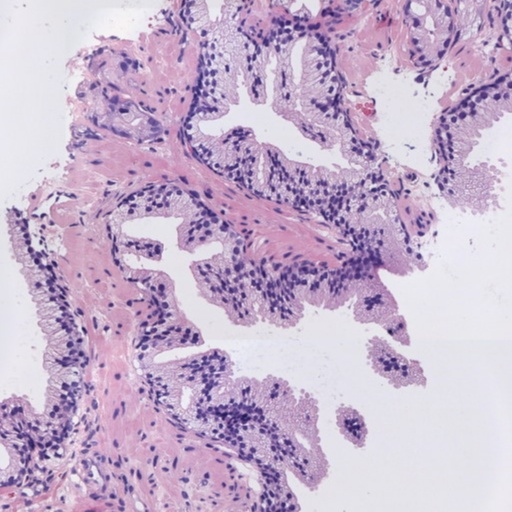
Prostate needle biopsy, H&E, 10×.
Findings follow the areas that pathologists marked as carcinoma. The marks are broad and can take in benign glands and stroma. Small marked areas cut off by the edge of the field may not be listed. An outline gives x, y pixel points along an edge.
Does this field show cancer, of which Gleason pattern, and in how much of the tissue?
Yes: adenocarcinoma, Gleason pattern 4.
Pattern 4 in under 5% of the tissue.
No cribriform glands.
Pattern 4:
(389, 0) (396, 11) (406, 82) (418, 92) (435, 89) (464, 53) (489, 60) (502, 40) (505, 0)